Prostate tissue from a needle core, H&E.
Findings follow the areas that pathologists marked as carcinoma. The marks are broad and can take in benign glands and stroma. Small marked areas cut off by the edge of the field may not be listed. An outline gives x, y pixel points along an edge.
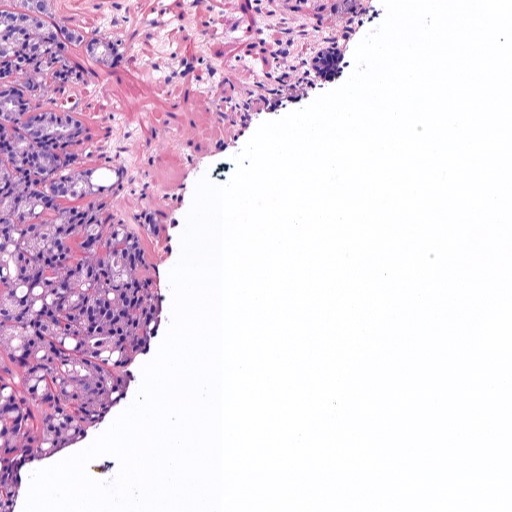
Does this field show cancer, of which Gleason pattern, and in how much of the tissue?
Yes: prostatic adenocarcinoma, Gleason pattern 4.
Pattern 4 in about 50% of the tissue.
Pattern 4:
(46, 0) (0, 0) (0, 506) (25, 465) (71, 434) (151, 316) (160, 277) (134, 227) (97, 213) (124, 175) (74, 166) (76, 119) (30, 105) (71, 49)